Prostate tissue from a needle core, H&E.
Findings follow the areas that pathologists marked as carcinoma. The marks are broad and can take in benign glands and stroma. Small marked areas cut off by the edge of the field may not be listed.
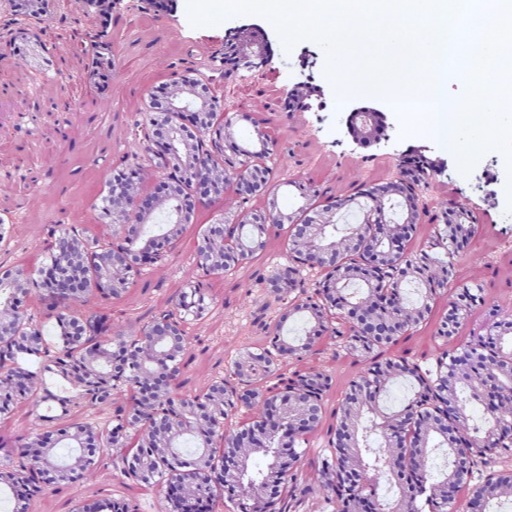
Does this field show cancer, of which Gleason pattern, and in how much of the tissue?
Yes: adenocarcinoma of the prostate, Gleason pattern 4.
Pattern 4 in about 10% of the tissue.